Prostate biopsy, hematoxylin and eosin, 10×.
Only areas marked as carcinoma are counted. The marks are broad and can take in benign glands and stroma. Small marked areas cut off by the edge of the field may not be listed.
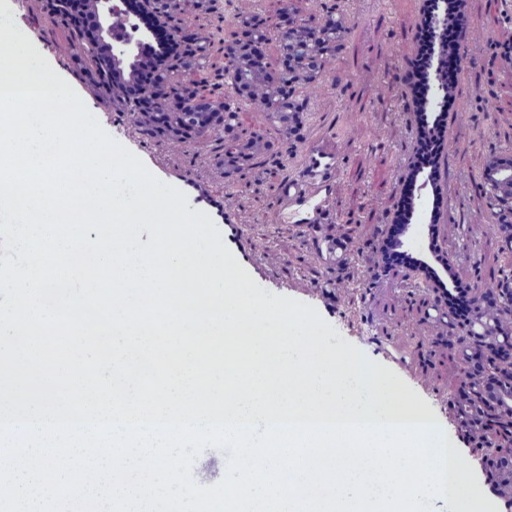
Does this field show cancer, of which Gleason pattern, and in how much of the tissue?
Yes: adenocarcinoma, Gleason pattern 4.
Pattern 4 in about 25% of the tissue.